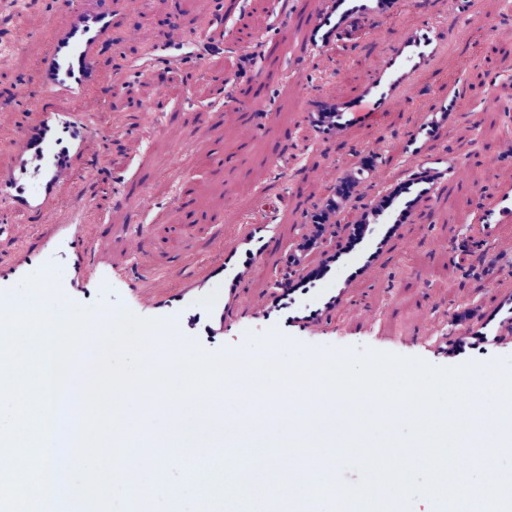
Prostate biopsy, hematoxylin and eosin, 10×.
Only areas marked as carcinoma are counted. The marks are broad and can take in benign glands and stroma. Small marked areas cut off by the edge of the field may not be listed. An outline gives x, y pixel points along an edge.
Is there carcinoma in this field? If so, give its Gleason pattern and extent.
Benign prostatic tissue; no carcinoma.